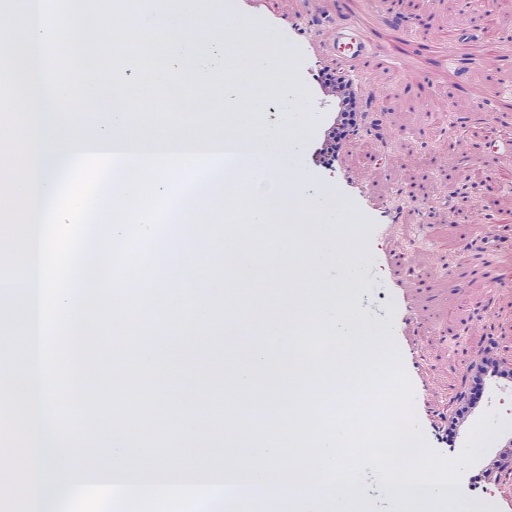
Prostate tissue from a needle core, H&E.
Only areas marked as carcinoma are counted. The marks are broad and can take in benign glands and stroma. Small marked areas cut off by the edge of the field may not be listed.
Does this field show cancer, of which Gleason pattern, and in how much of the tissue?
Benign prostatic tissue; no carcinoma.